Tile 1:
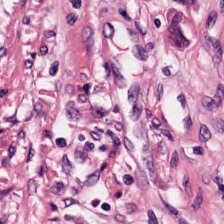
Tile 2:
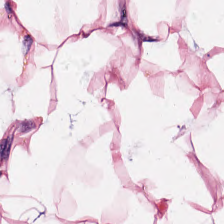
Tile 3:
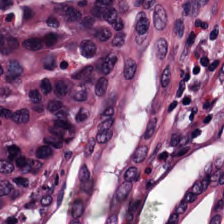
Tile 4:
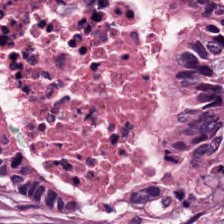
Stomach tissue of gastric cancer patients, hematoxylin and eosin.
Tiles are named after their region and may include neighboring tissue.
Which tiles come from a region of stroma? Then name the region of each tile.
Tile 1.
Tile 1: stroma.
Tile 2: adipose tissue.
Tile 3: tumor epithelium.
Tile 4: debris.